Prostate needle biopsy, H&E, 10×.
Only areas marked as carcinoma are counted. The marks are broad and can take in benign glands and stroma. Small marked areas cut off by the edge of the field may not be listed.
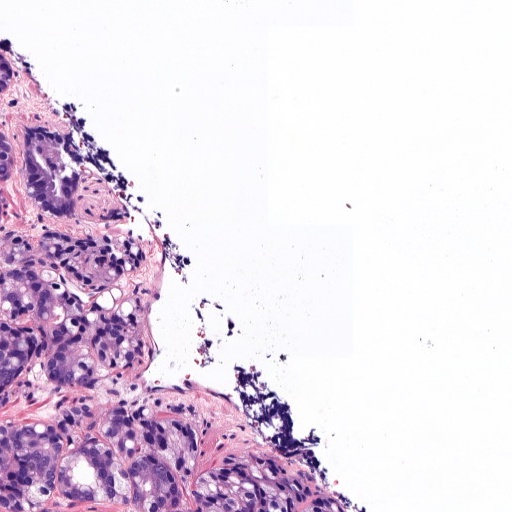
Adenocarcinoma, Gleason pattern 4 in about 10% of the tissue.
Cribriform pattern: absent.